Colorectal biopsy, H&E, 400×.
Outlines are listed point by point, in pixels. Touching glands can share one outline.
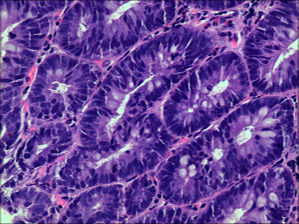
The findings are those of high-grade dysplasia (intraepithelial neoplasia).
Glands:
0,0 0,32 17,24 0,62 0,131 6,128 0,137 0,172 6,171 0,207 16,214 13,223 51,223 52,202 29,181 37,166 50,164 71,144 71,132 54,125 41,128 25,143 18,139 20,86 48,35 48,21 66,0
96,63 57,54 44,59 29,93 31,115 50,121 67,113 79,113 101,73
56,38 65,50 83,57 119,55 169,22 174,15 174,0 139,0 117,19 110,16 128,0 77,0 63,18
208,38 193,28 176,25 128,53 110,70 82,119 80,143 60,170 60,193 134,178 159,162 169,140 160,120 144,112 189,67 209,55
155,189 147,179 132,181 125,188 94,187 77,197 58,223 125,223 146,208
286,168 263,173 224,192 193,218 179,209 153,209 137,223 281,223 294,198
291,100 254,97 228,115 217,130 208,129 177,149 156,176 158,196 168,203 191,204 208,188 228,187 277,161 290,143
235,52 222,52 168,94 163,116 172,133 193,134 206,128 248,92 244,67
186,0 187,2 207,11 221,10 226,7 234,6 244,0
298,0 274,0 242,48 254,91 298,87 298,51 273,68 278,56 298,38